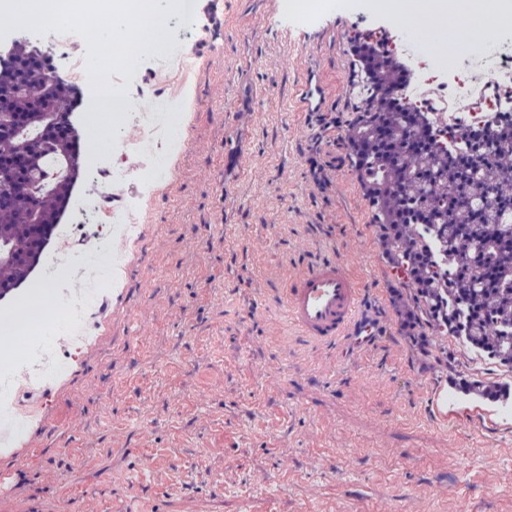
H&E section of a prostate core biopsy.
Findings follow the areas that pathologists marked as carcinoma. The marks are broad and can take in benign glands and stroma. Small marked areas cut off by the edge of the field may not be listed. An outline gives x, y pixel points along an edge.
Adenocarcinoma of the prostate, Gleason pattern 4 in about 25% of the tissue.
Cribriform glands are present.
Pattern 4:
53,58 0,54 0,304 50,258 84,176 79,105
369,19 346,32 366,97 312,142 303,156 304,173 320,191 327,190 329,176 345,169 353,174 383,265 378,276 392,299 405,365 470,398 511,399 510,385 452,366 436,352 432,336 439,326 511,371 511,110 488,122 452,123 430,115 412,95 389,29